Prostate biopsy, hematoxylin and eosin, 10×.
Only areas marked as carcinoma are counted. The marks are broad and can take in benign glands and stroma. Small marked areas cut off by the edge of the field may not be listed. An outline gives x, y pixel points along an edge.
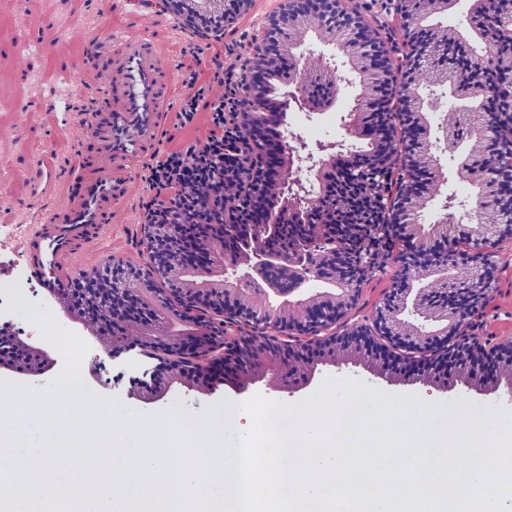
Benign prostatic tissue; no carcinoma.